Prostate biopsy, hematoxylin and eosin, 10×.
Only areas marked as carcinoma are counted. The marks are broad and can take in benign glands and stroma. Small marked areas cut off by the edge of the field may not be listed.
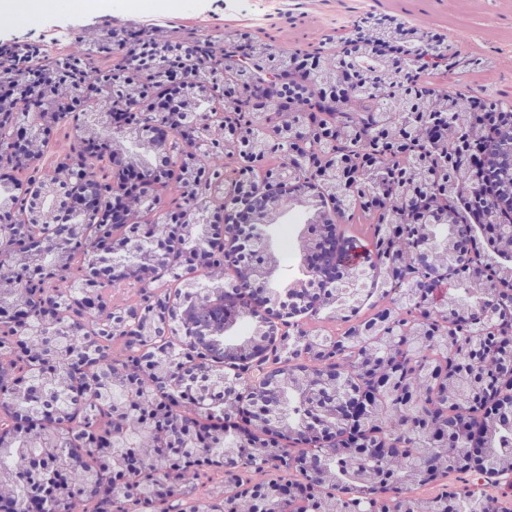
Diagnosis: adenocarcinoma of the prostate
Gleason pattern 4: nearly all of the tissue